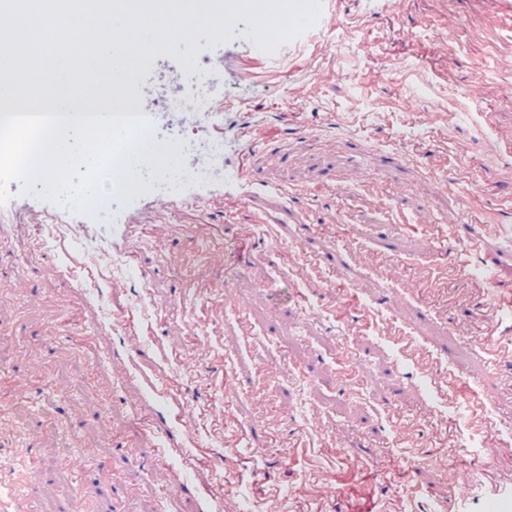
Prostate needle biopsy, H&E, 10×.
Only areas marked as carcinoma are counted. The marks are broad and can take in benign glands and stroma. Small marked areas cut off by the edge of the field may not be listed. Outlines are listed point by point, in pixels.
No carcinoma. Benign prostate.